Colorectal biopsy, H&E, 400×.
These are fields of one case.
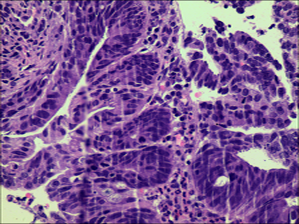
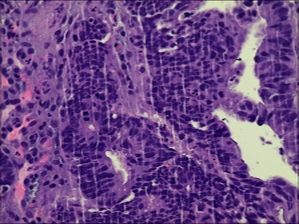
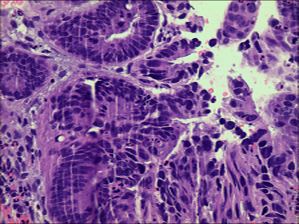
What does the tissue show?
Colorectal adenocarcinoma.